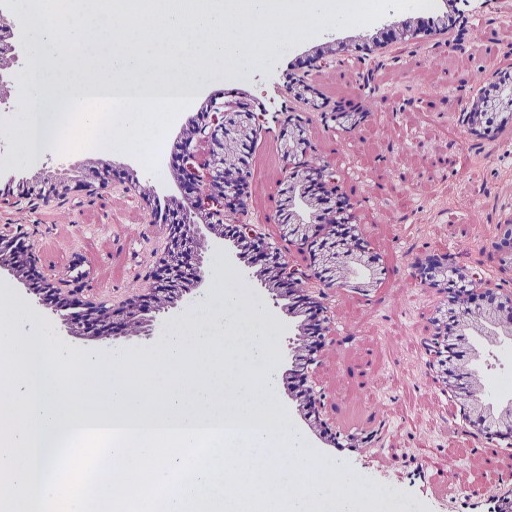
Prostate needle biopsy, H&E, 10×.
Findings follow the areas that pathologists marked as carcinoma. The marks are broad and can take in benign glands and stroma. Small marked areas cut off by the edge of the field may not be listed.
Benign prostatic tissue; no carcinoma.